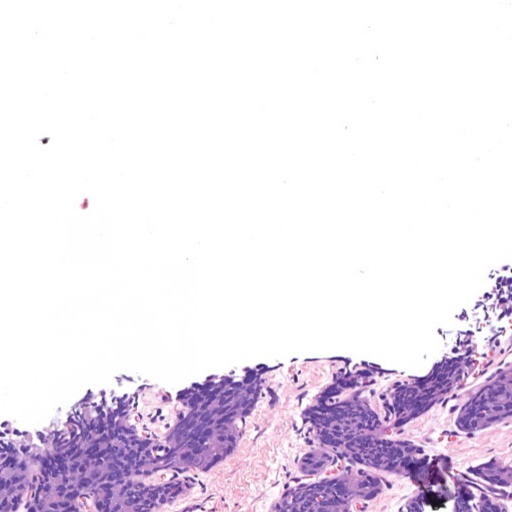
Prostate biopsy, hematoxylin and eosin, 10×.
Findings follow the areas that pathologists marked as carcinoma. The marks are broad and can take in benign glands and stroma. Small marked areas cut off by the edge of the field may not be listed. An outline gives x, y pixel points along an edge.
Prostatic adenocarcinoma, Gleason pattern 5 in about 55% of the tissue.
Pattern 5:
270,369 195,401 157,443 142,433 136,413 127,406 77,420 52,445 26,436 4,438 0,511 175,511 195,490 195,476 212,479 230,465 242,445 244,426 261,405 259,388
471,356 458,356 441,364 422,379 389,386 387,400 395,413 392,424 380,418 371,401 354,397 334,404 329,402 371,381 378,373 377,367 355,369 333,379 301,414 302,423 313,426 316,430 314,436 318,445 300,460 298,472 308,477 323,477 301,482 285,490 272,500 265,511 352,511 350,507 356,497 369,504 375,503 384,495 387,481 381,476 375,476 374,470 406,476 426,456 425,448 414,440 387,439 383,433 392,429 393,423 398,425 403,420 421,414 445,398 470,376 475,365
511,365 494,375 467,401 453,420 454,431 472,434 501,424 511,424
476,466 470,474 487,484 486,488 479,491 478,511 511,511 511,463 493,459